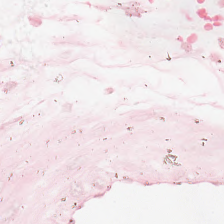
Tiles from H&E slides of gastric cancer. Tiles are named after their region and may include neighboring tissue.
Region of mucus.